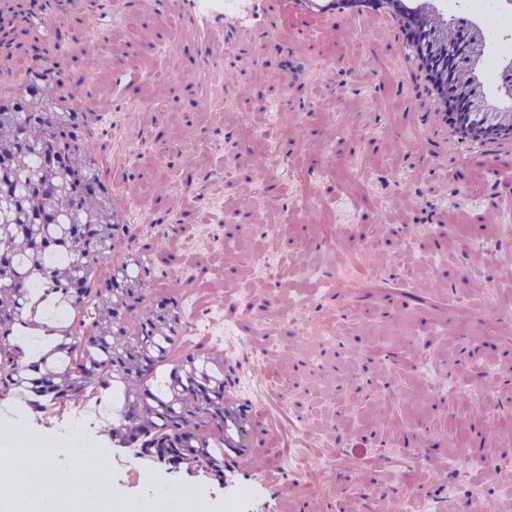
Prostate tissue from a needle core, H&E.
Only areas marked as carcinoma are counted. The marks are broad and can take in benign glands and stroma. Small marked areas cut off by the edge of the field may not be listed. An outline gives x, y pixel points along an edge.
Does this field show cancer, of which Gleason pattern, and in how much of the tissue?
Yes: prostatic adenocarcinoma, Gleason pattern 4.
Pattern 4 in about 20% of the tissue.
Pattern 4:
(3, 138) (0, 400) (55, 423) (86, 420) (168, 475) (236, 479) (256, 455) (244, 383) (148, 268) (116, 254) (132, 218) (116, 170) (31, 134)